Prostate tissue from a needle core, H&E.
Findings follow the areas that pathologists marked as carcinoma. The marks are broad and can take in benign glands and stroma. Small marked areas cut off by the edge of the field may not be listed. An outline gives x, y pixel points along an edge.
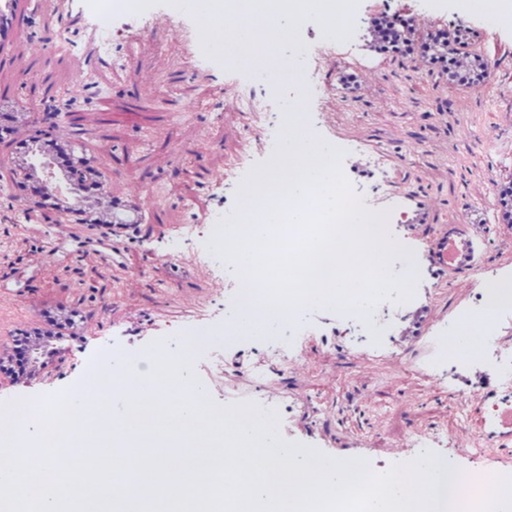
Adenocarcinoma of the prostate, Gleason pattern 4 in about 35% of the tissue.
Pattern 4:
0,0 0,357 46,355 92,332 143,325 166,302 158,280 166,219 136,181 74,150 51,80 45,14
371,31 371,44 409,86 435,99 459,99 511,119 511,69 486,35 442,13 388,10